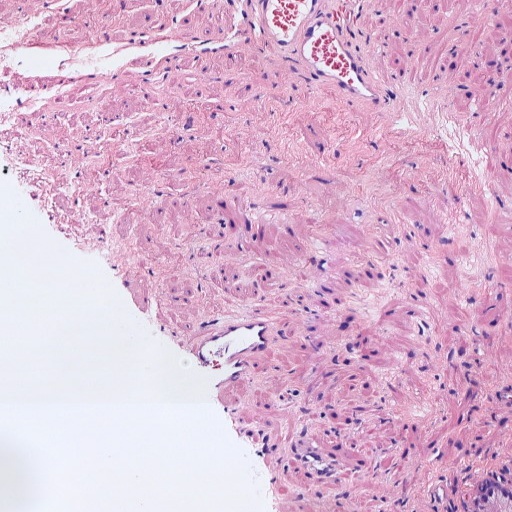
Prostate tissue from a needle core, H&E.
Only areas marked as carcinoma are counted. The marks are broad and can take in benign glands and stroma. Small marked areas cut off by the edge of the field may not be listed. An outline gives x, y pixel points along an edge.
No carcinoma. Benign prostate.